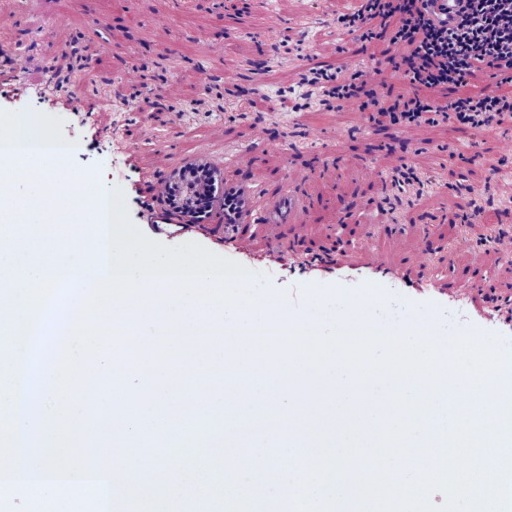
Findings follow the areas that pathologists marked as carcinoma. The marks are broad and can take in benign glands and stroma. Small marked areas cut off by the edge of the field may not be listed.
H&E section of a prostate core biopsy.
No carcinoma. Benign prostate.